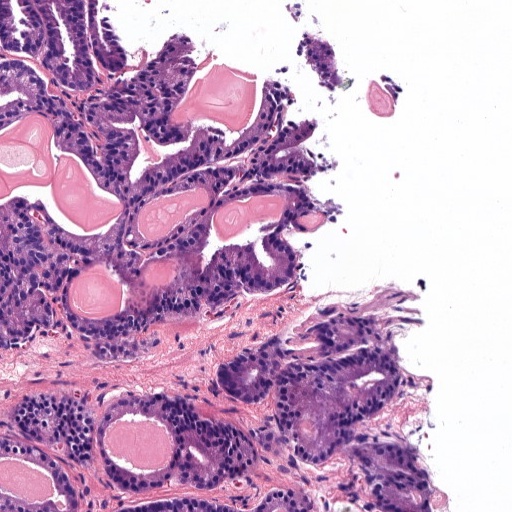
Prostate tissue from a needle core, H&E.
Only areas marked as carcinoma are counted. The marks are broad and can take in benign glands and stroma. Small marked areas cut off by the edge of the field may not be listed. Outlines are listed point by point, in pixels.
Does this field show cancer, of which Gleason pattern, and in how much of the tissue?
Yes: adenocarcinoma, Gleason pattern 4.
Pattern 4 in about 40% of the tissue.
Cribriform pattern: absent.
Pattern 4:
(302, 127) (277, 134) (281, 114) (265, 91) (255, 128) (226, 143) (204, 129) (170, 131) (190, 84) (181, 37) (73, 114) (41, 64) (2, 56) (0, 349) (58, 333) (46, 294) (60, 296) (70, 332) (91, 346) (141, 334) (161, 314) (287, 294) (297, 272) (285, 230) (315, 215) (303, 188) (313, 167) (295, 153)